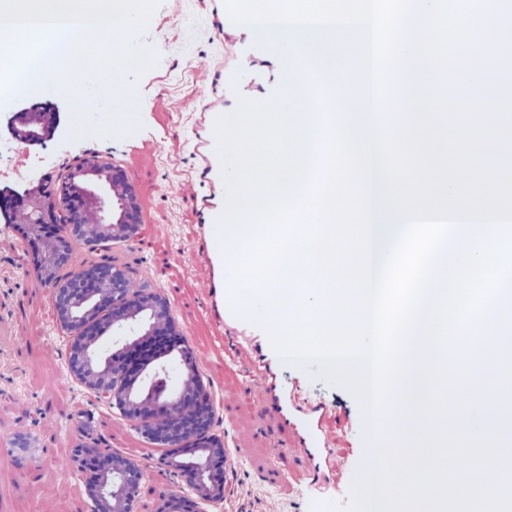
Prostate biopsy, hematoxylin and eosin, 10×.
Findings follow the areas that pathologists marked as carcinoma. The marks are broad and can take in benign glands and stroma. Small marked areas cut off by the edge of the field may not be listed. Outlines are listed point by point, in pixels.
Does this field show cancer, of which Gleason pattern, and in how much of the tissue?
Yes: prostatic adenocarcinoma, Gleason pattern 3.
Pattern 3 in about 40% of the tissue.
Pattern 3:
4,186 4,221 54,313 62,369 72,384 100,398 170,482 172,497 155,511 221,511 229,498 231,444 213,438 217,400 201,354 177,327 162,286 131,290 117,269 114,251 142,231 134,172 119,160 88,158 58,167 35,191
83,408 75,424 77,441 82,448 72,451 67,463 83,478 88,511 139,511 138,486 142,474 136,460 128,451 116,446 108,429 95,414